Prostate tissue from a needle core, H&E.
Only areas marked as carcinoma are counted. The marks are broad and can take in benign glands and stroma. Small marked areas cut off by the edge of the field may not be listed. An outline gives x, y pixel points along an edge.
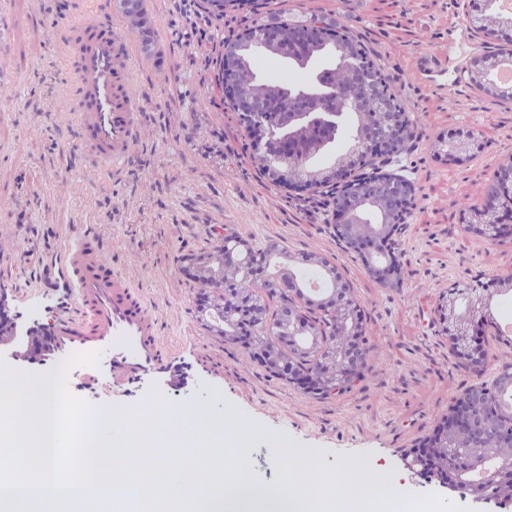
Adenocarcinoma, Gleason pattern 4 in about 20% and pattern 3 in about 5% of the tissue.
No cribriform glands.
Pattern 4:
(171, 256) (172, 269) (193, 290) (196, 318) (210, 341) (253, 353) (270, 376) (314, 403) (332, 403) (353, 386) (370, 336) (365, 306) (337, 261) (315, 247) (271, 238) (254, 247) (235, 232) (202, 250)
(511, 264) (481, 278) (445, 281) (432, 295) (439, 346) (456, 371) (478, 385) (425, 421) (403, 457) (407, 478) (491, 511) (511, 508) (511, 320) (495, 313) (495, 299) (511, 297)
Pattern 3:
(467, 0) (462, 25) (471, 43) (479, 48) (464, 61) (463, 69) (488, 108) (469, 129) (436, 133) (432, 156) (445, 169) (459, 172) (479, 168) (493, 175) (479, 194) (452, 208) (451, 224) (471, 247) (485, 253) (511, 251) (511, 135) (498, 149) (479, 155) (494, 135) (491, 123) (496, 111) (511, 104) (511, 0)